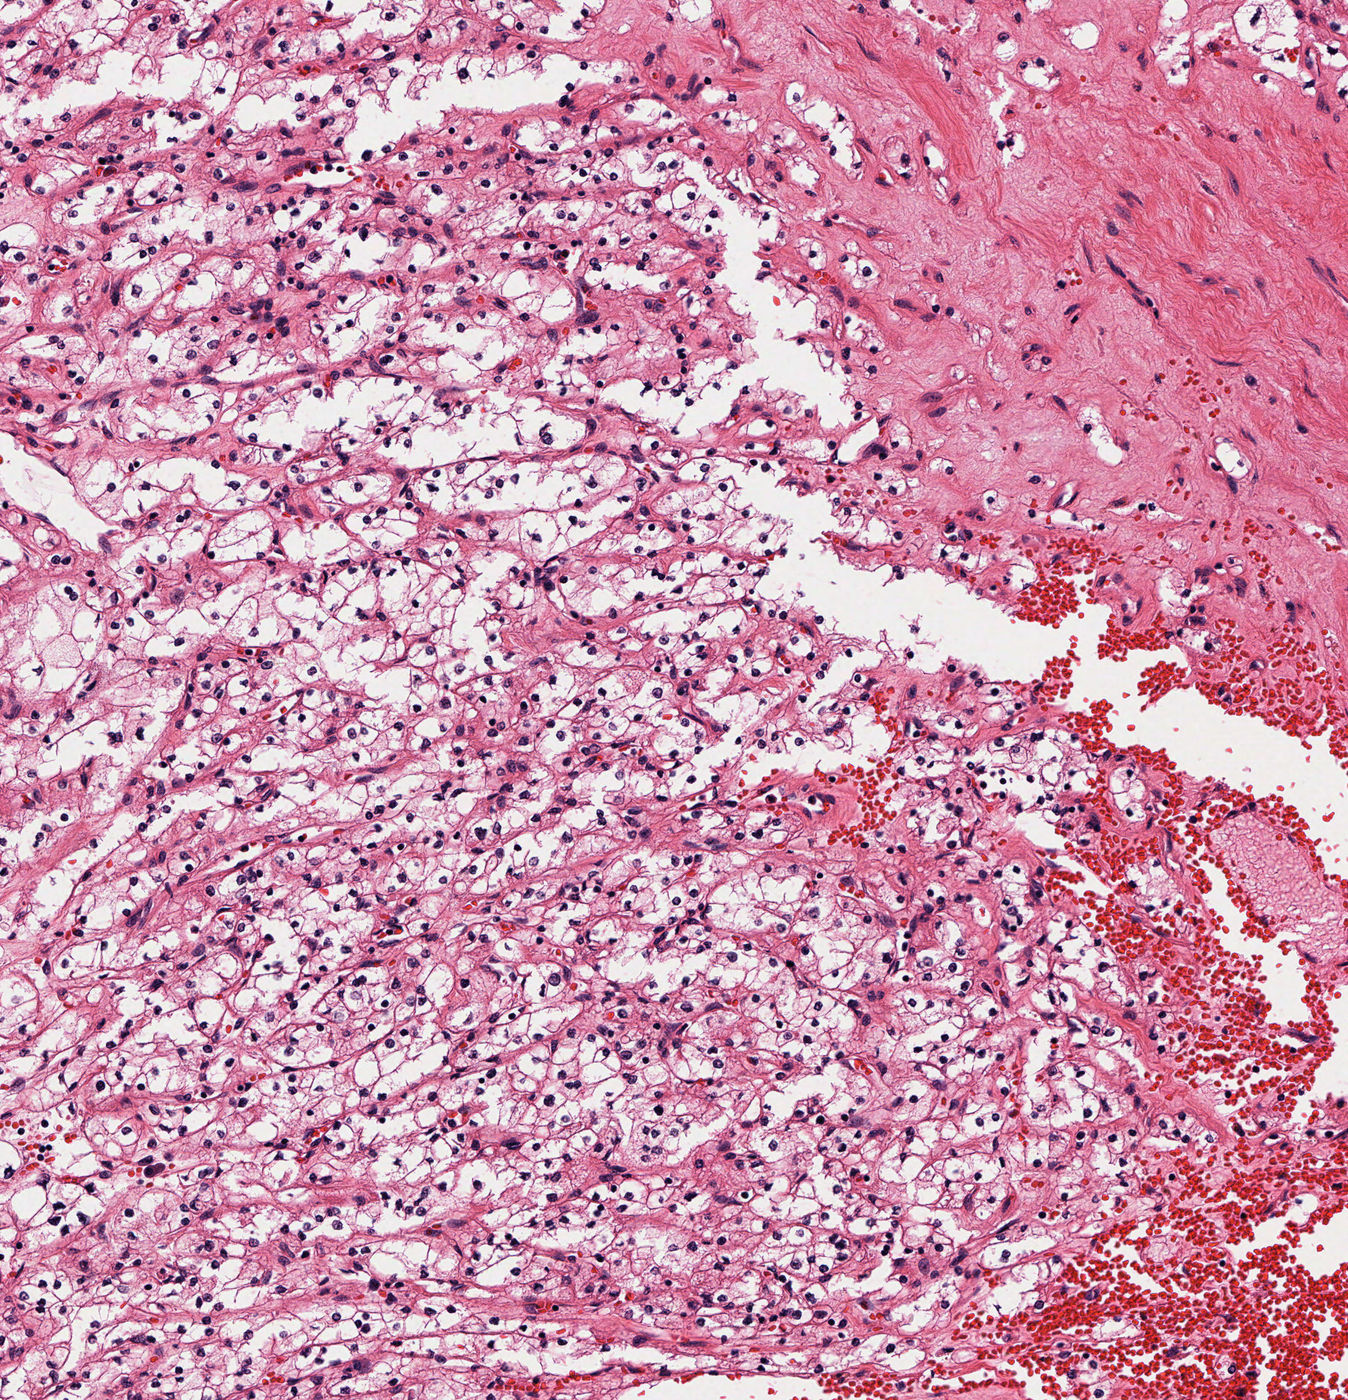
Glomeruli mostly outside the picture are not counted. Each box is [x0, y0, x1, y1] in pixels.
Kidney tissue, hematoxylin and eosin stain.
This field holds no glomerulus.